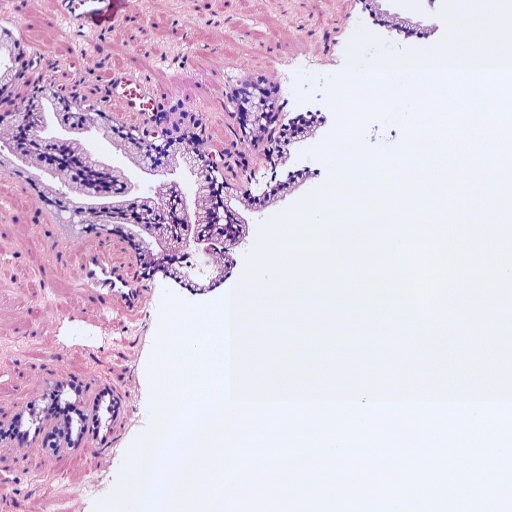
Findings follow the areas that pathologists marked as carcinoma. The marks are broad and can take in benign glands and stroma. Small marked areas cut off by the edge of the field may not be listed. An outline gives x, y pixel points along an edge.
Prostate tissue from a needle core, H&E.
Benign prostatic tissue; no carcinoma.